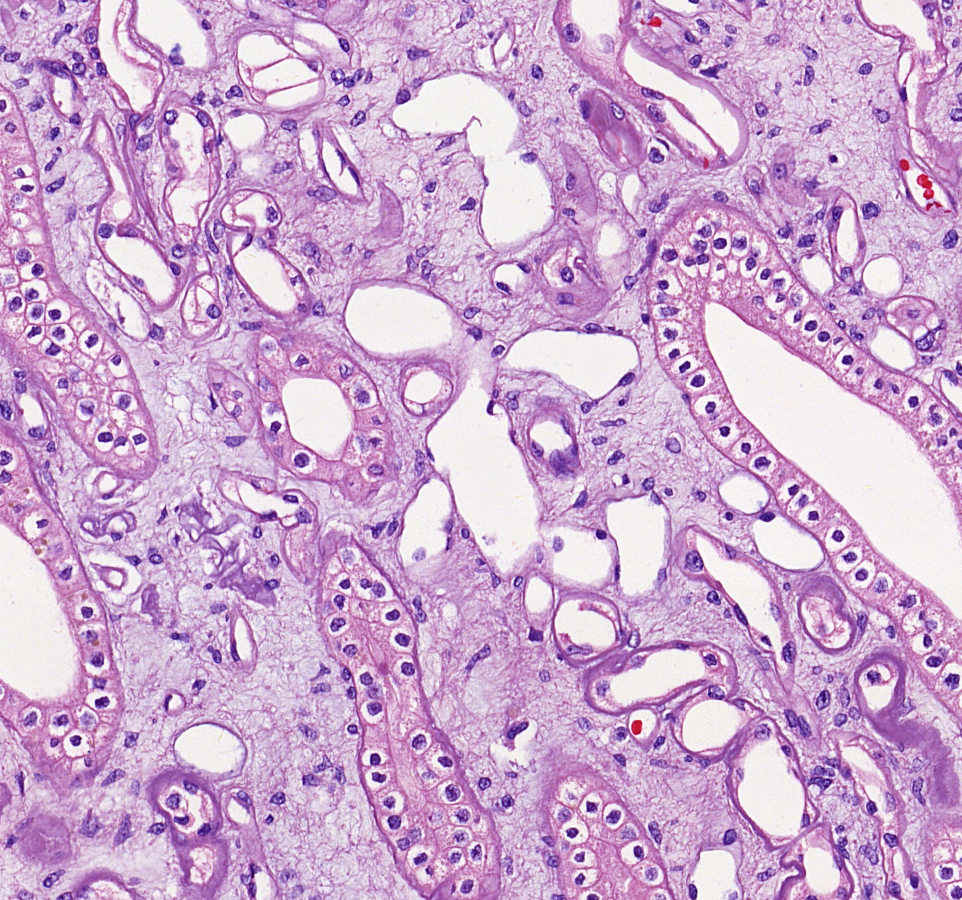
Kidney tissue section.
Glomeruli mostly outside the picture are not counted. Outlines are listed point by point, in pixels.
This field holds no glomerulus.